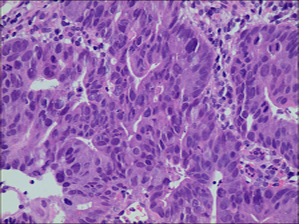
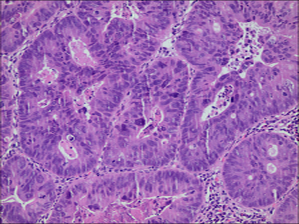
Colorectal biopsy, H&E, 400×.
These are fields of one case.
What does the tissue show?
Colorectal adenocarcinoma.